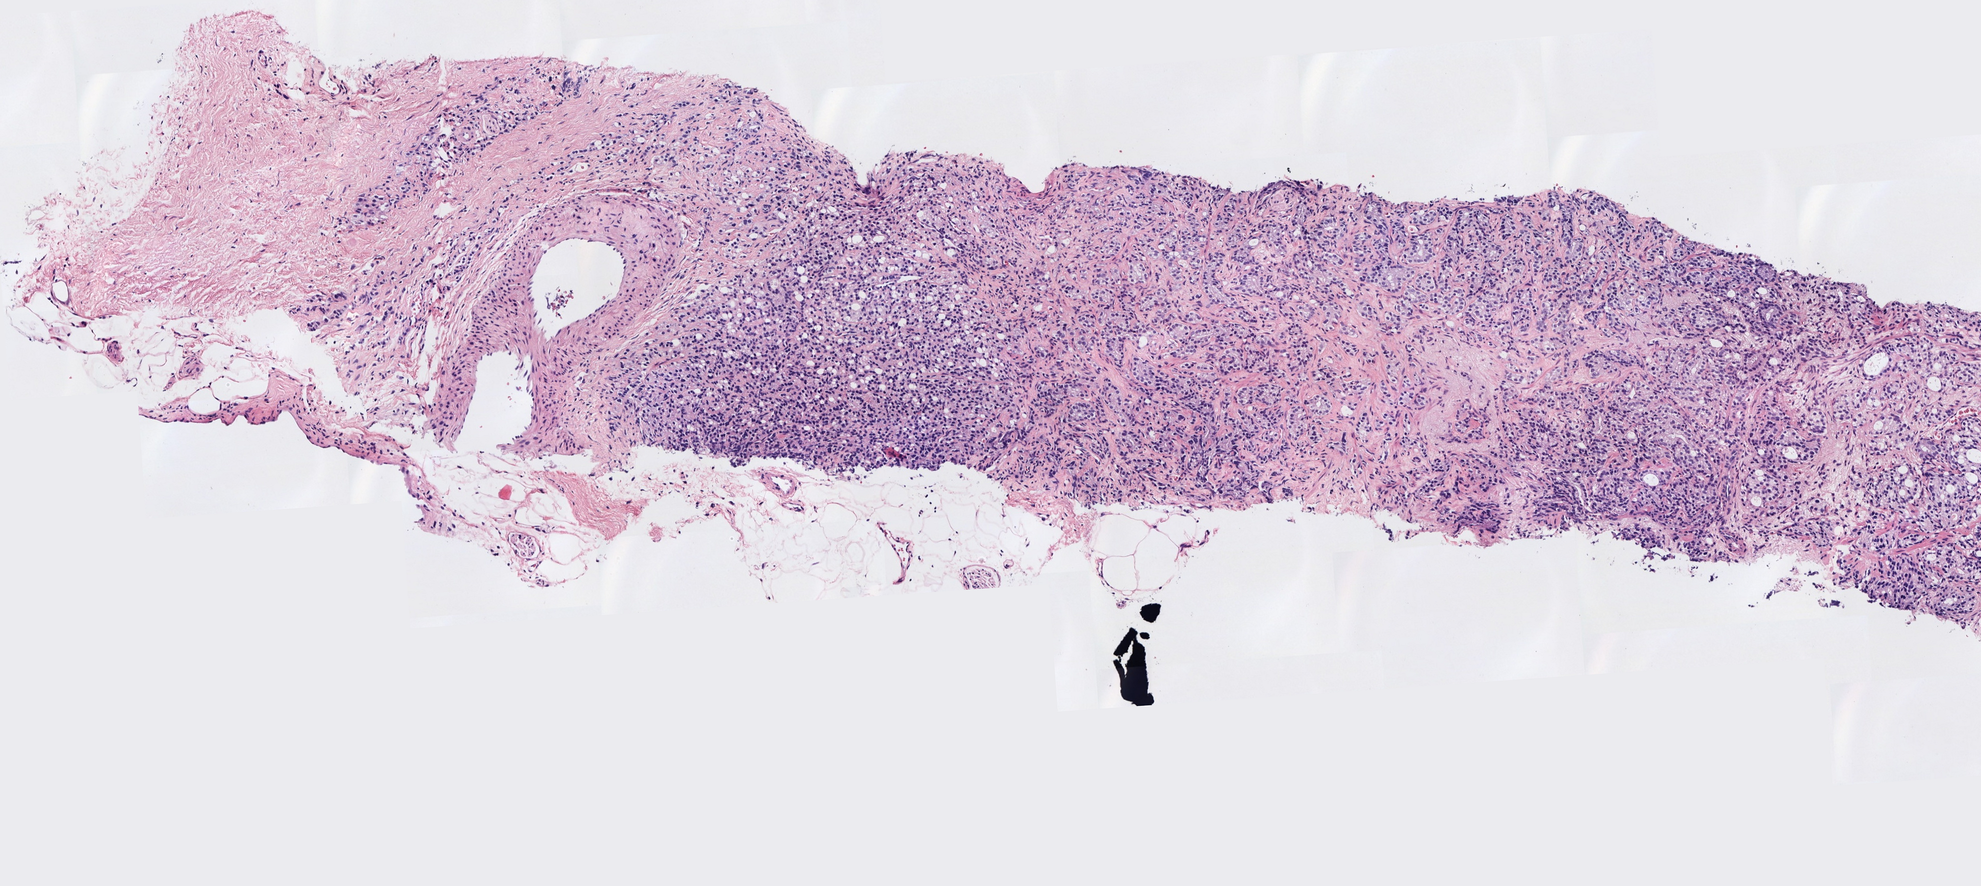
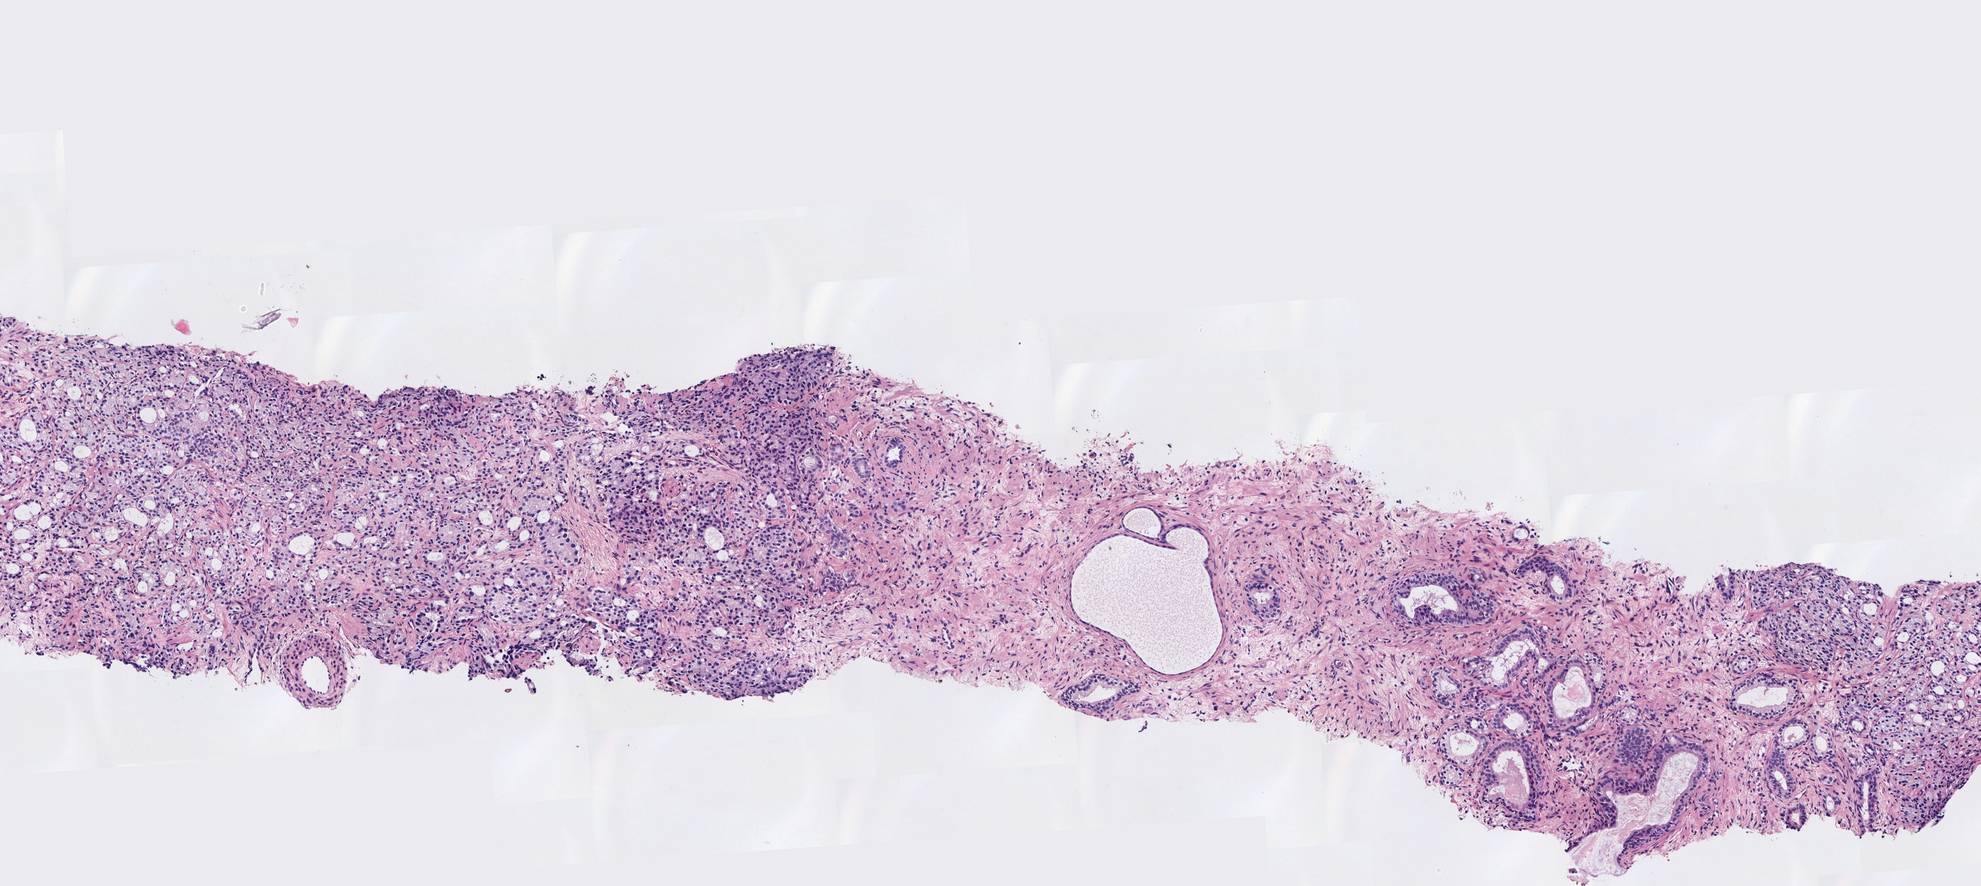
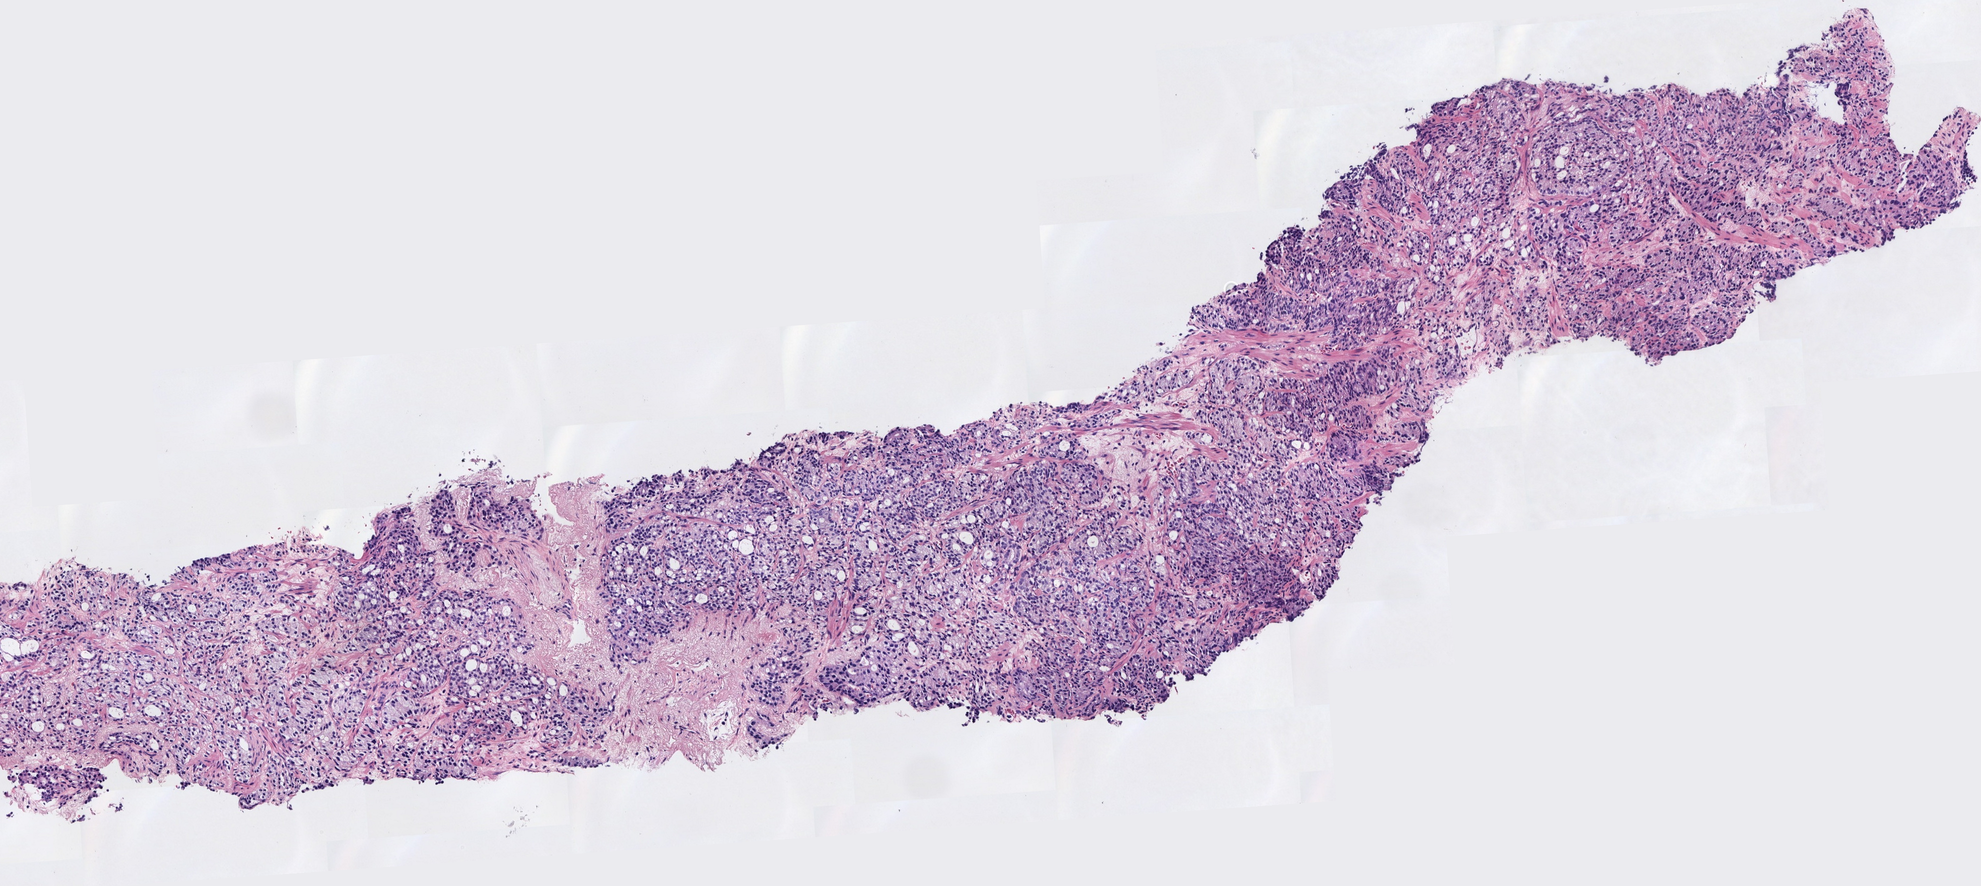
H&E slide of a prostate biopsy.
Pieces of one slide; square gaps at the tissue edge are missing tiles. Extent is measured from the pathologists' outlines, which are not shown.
Adenocarcinoma. The tumor in these pieces is Gleason patterns 4 and 5 and involves about 65% of the tissue.
The biopsy was reported as Gleason score 5+4=9, grade group 5.